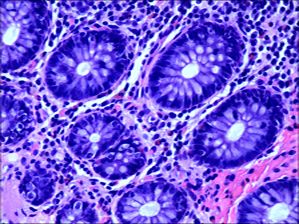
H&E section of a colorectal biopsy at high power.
Findings: benign colorectal glands without dysplasia.